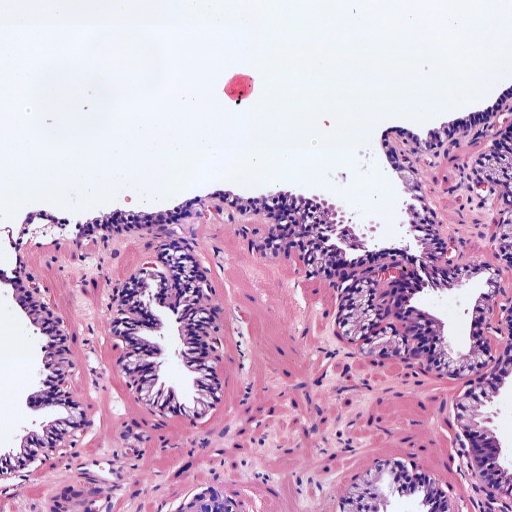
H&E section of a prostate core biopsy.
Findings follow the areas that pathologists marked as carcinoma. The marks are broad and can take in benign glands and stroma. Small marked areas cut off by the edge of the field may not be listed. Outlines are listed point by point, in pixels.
Benign prostatic tissue; no carcinoma.